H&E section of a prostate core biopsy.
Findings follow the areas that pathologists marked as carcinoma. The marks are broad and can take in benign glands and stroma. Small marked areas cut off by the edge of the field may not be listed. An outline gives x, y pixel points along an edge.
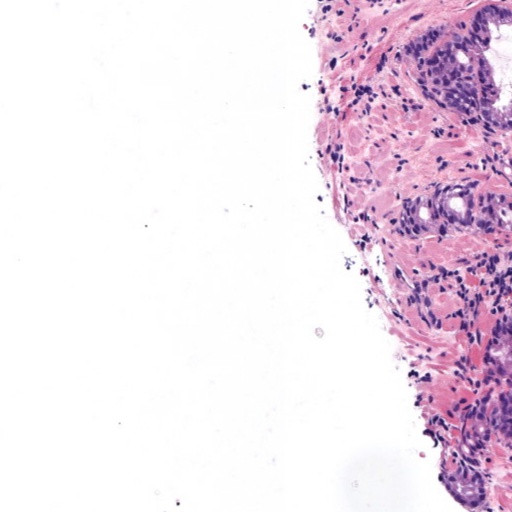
Adenocarcinoma of the prostate, Gleason pattern 4 in about 5% of the tissue.
No cribriform glands.
Pattern 4:
393,211 398,232 410,242 446,239 486,229 499,229 511,235 511,195 495,190 479,195 470,182 440,183 432,187 429,195 412,193